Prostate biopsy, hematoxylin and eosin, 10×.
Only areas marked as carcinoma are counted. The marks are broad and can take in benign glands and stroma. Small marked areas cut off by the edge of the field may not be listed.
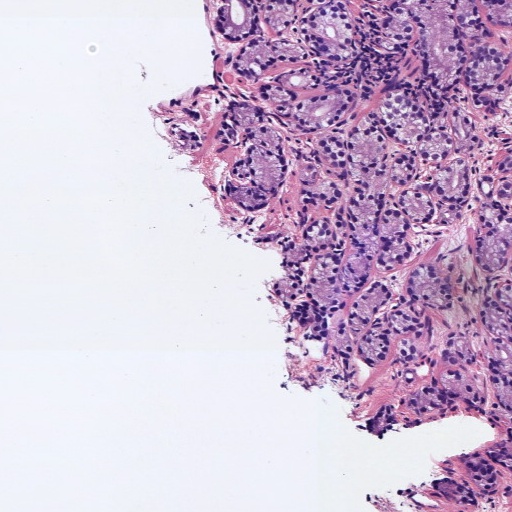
Prostatic adenocarcinoma, Gleason pattern 4 in about 60% of the tissue.
Cribriform pattern: absent.